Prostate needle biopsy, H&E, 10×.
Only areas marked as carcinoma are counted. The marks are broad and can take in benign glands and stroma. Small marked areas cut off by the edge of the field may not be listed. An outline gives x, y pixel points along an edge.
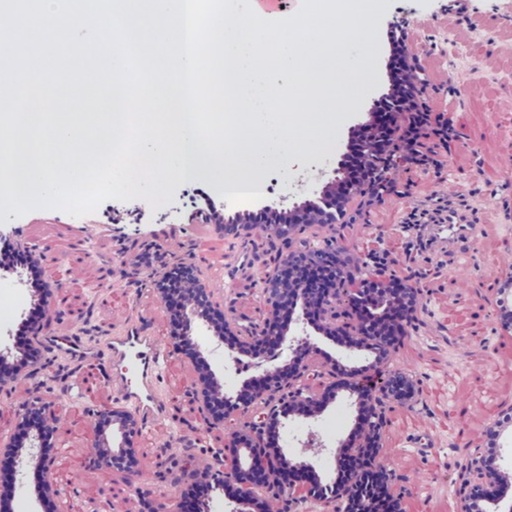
Benign prostatic tissue; no carcinoma.